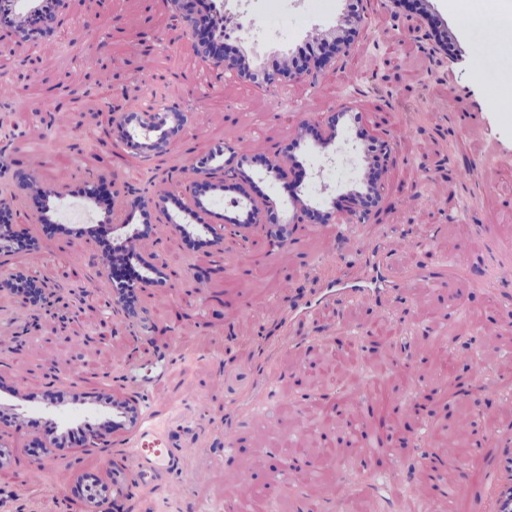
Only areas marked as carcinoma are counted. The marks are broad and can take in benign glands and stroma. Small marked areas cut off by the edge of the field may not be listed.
Prostate tissue from a needle core, H&E.
No carcinoma. Benign prostate.